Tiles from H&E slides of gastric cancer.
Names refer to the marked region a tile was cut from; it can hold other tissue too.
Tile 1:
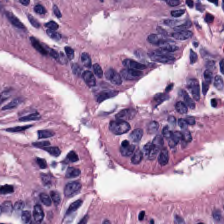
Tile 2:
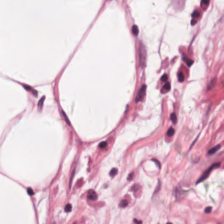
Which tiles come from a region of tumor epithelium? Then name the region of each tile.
Tile 1.
Tile 1: tumor epithelium.
Tile 2: adipose tissue.